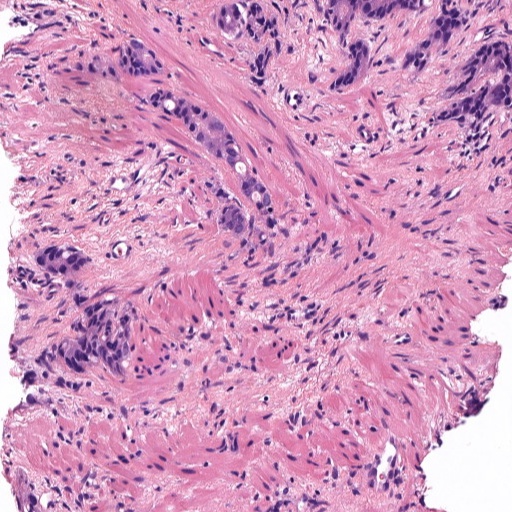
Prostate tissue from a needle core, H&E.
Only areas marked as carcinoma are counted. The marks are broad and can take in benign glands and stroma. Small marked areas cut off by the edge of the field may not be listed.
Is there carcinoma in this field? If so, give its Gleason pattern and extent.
Yes: adenocarcinoma, Gleason pattern 4.
Pattern 4 in about 10% of the tissue.
Cribriform pattern: absent.